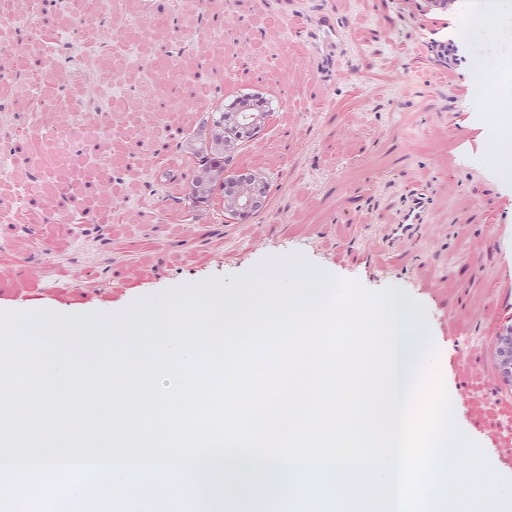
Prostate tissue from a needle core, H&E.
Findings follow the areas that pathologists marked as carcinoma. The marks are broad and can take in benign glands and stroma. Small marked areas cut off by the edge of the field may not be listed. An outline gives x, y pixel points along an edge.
Prostatic adenocarcinoma, Gleason pattern 4 in under 5% and pattern 3 in under 5% of the tissue.
Pattern 4:
275,98 268,93 259,94 239,89 221,100 215,107 213,115 202,119 179,146 180,152 188,154 197,165 192,175 189,191 181,197 171,195 167,191 166,185 176,179 176,174 173,170 166,169 156,178 160,184 144,197 144,204 154,206 167,201 174,204 207,203 219,184 220,187 223,177 229,171 239,151 278,113 279,105
Pattern 3:
272,177 252,169 241,175 226,175 220,188 223,198 222,213 239,221 248,220 258,214 265,204 265,196 272,189